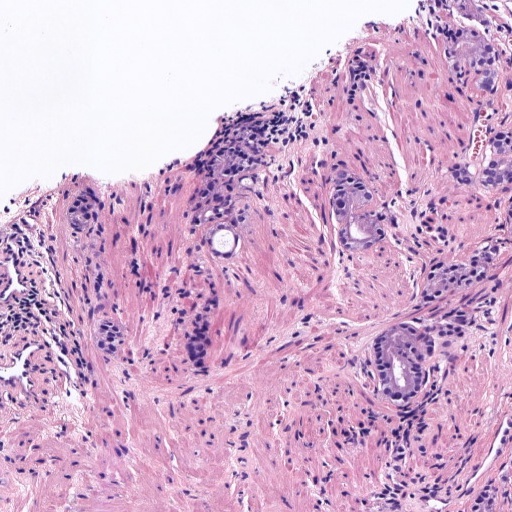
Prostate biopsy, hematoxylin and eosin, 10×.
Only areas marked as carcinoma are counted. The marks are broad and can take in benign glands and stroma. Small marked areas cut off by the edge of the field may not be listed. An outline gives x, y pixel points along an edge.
Prostatic adenocarcinoma, Gleason pattern 4 in about 5% of the tissue.
Pattern 4:
(511, 0) (432, 0) (443, 36) (441, 65) (446, 78) (461, 90) (495, 101) (505, 115) (504, 127) (486, 143) (486, 158) (478, 172) (457, 162) (443, 166) (442, 174) (461, 190) (500, 197) (503, 218) (476, 240) (460, 263) (439, 260) (415, 278) (416, 297) (430, 296) (466, 278) (511, 272)